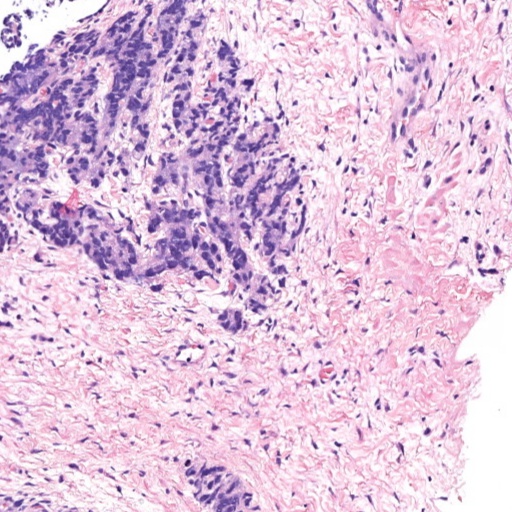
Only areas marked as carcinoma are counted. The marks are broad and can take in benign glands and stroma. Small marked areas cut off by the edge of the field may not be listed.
Prostate tissue from a needle core, H&E.
Diagnosis: prostatic adenocarcinoma
Gleason pattern 5: about 30% of the tissue